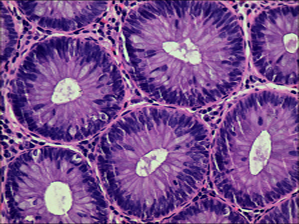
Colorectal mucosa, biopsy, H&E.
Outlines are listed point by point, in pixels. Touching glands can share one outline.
This is low-grade dysplasia (intraepithelial neoplasia).
Epithelium:
(0, 2) (0, 61) (3, 61) (15, 49) (18, 37) (8, 10)
(11, 161) (6, 183) (9, 223) (105, 223) (108, 206) (77, 152) (45, 146)
(46, 38) (18, 69) (9, 96) (16, 118) (29, 131) (75, 141) (98, 132) (122, 105) (119, 71) (94, 41)
(15, 0) (29, 20) (44, 29) (58, 30) (81, 28) (102, 14) (106, 1)
(188, 111) (144, 107) (126, 114) (101, 137) (100, 176) (129, 217) (167, 213) (204, 181) (209, 137)
(126, 15) (122, 62) (149, 98) (199, 107) (220, 101) (239, 81) (243, 41) (236, 17) (219, 0) (152, 0)
(242, 215) (232, 212) (223, 201) (213, 198) (197, 200) (163, 223) (247, 223)
(298, 94) (249, 93) (222, 118) (213, 154) (215, 183) (243, 208) (260, 208) (298, 187)
(267, 7) (255, 14) (251, 26) (255, 65) (274, 83) (298, 83) (298, 7)
(298, 194) (282, 204) (280, 208) (272, 209) (261, 220) (261, 223) (298, 223)